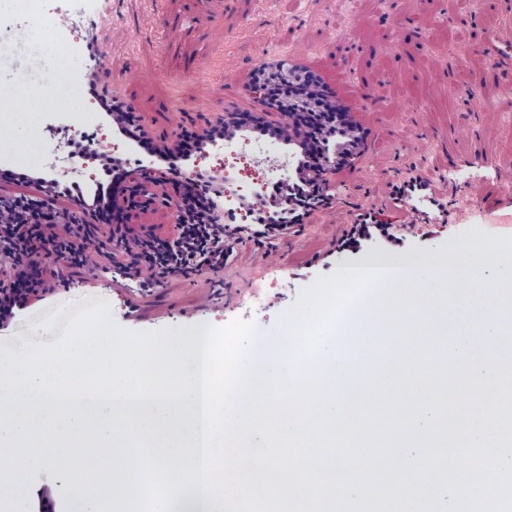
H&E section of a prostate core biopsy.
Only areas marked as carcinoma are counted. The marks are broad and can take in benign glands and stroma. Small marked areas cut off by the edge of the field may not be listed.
Benign prostatic tissue; no carcinoma.